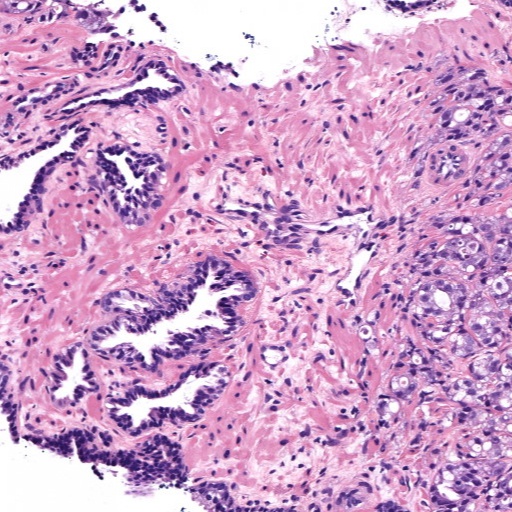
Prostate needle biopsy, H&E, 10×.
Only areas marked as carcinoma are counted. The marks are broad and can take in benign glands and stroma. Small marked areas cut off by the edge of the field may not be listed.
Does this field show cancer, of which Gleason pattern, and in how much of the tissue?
Yes: adenocarcinoma of the prostate, Gleason pattern 4.
Pattern 4 in about 15% of the tissue.
Cribriform pattern: absent.